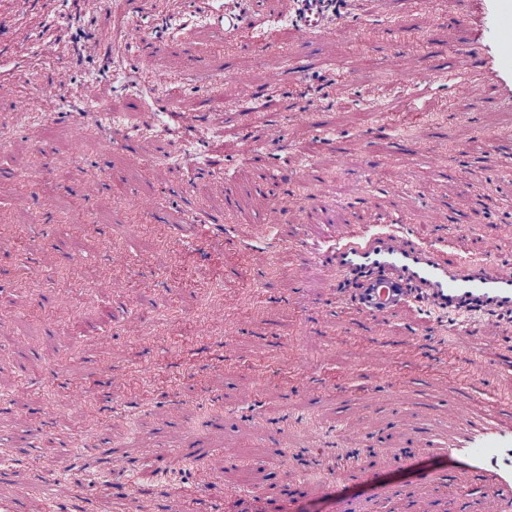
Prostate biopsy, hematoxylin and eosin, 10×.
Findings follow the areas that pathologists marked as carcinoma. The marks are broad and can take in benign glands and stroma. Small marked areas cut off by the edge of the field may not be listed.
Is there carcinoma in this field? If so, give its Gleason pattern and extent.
No carcinoma. Benign prostate.